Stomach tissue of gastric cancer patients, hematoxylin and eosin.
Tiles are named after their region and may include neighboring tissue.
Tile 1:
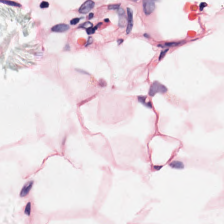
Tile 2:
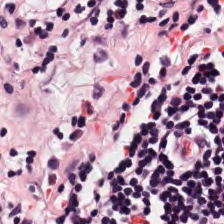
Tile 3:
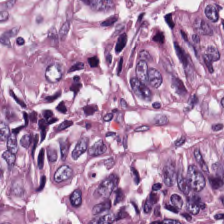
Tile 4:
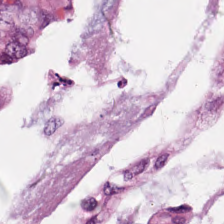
Tile 1: adipose tissue.
Tile 2: lymphocyte aggregate.
Tile 3: tumor epithelium.
Tile 4: mucin.